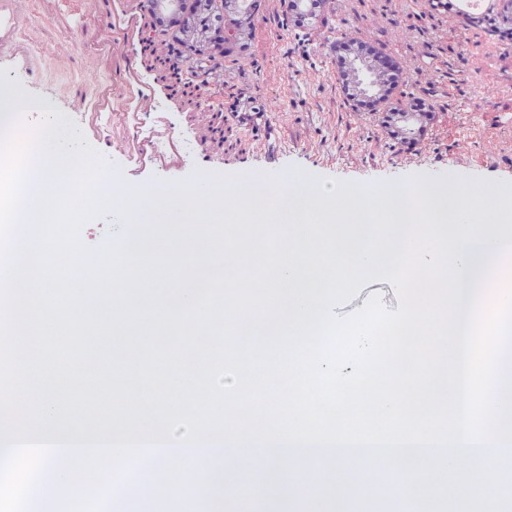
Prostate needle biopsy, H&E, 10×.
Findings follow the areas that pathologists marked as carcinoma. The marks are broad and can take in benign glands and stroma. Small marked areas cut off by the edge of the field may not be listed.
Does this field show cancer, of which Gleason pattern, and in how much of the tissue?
Yes: adenocarcinoma of the prostate, Gleason pattern 3.
Pattern 3 in about 25% of the tissue.